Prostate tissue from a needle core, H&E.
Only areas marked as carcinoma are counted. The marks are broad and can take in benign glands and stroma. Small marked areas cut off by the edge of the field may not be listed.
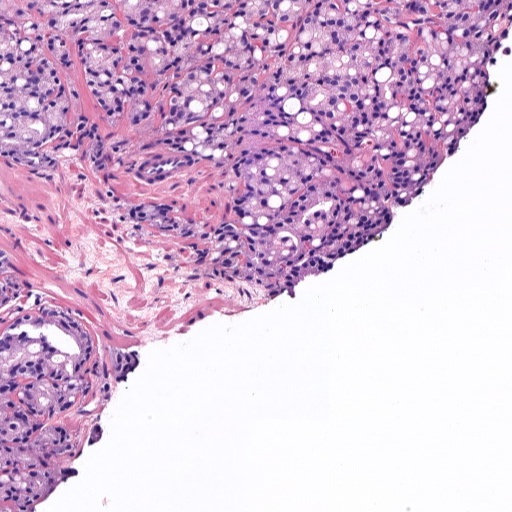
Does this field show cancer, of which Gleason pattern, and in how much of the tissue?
Yes: adenocarcinoma of the prostate, Gleason pattern 4.
Pattern 4 in about 80% of the tissue.